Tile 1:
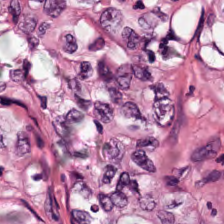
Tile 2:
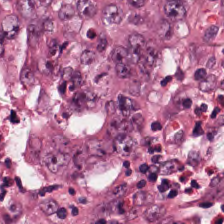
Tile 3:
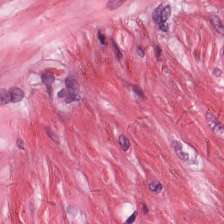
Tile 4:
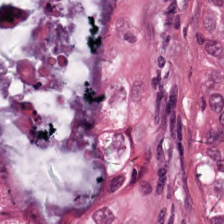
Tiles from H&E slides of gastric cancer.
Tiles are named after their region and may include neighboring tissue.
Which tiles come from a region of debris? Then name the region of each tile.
None of them.
Tile 1: tumor epithelium.
Tile 2: tumor epithelium.
Tile 3: smooth muscle.
Tile 4: tumor epithelium.